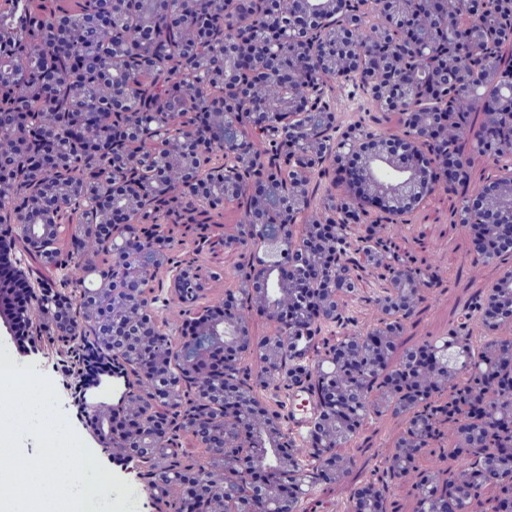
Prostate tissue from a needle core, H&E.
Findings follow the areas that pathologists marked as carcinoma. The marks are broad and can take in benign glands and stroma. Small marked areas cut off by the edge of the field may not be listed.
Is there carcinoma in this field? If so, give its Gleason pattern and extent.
Yes: adenocarcinoma of the prostate, Gleason pattern 4.
Pattern 4 in about 90% of the tissue.
No cribriform glands.